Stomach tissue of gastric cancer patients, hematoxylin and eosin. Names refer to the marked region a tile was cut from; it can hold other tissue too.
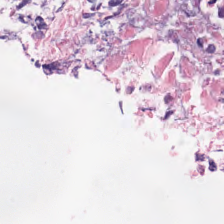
Tissue class: debris.